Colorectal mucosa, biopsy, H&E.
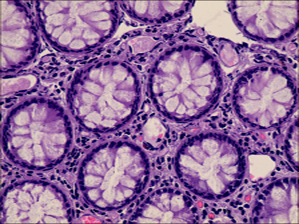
This is normal colorectal mucosa.